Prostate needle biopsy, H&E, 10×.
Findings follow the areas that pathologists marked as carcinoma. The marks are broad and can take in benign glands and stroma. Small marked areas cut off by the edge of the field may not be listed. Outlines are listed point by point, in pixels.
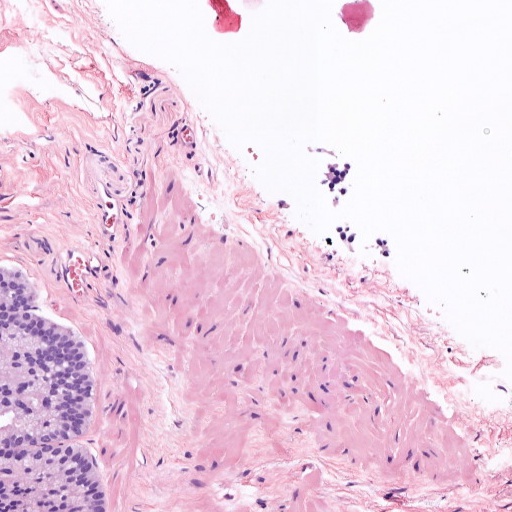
Adenocarcinoma, Gleason pattern 4 in about 10% of the tissue.
No cribriform glands.
Pattern 4:
0,266 0,511 117,511 87,438 93,358 35,286